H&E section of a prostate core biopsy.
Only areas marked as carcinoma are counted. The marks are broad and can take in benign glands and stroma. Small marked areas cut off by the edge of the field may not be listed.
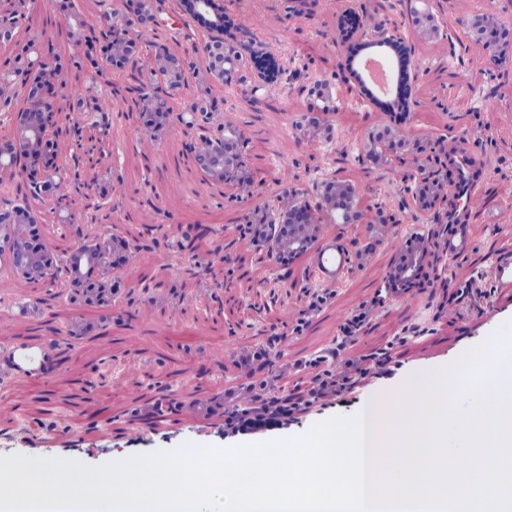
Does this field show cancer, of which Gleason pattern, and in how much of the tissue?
Yes: prostatic adenocarcinoma, Gleason pattern 4.
Pattern 4 in nearly all of the tissue.
Cribriform pattern: absent.